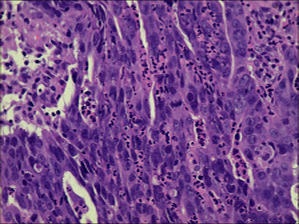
Colorectal biopsy, H&E, 400×.
The findings are those of adenocarcinoma.